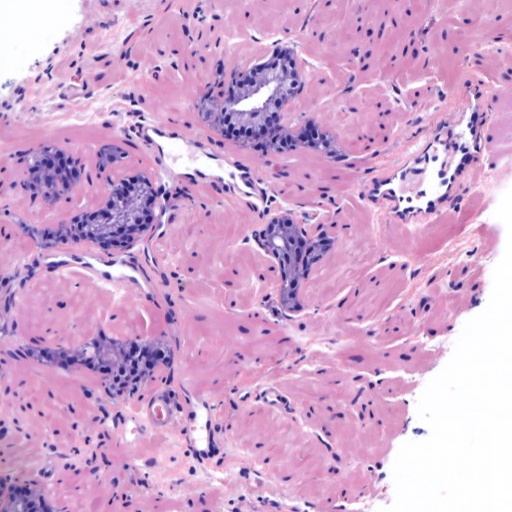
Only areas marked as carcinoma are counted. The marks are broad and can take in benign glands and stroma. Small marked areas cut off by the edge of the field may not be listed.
H&E section of a prostate core biopsy.
Diagnosis: adenocarcinoma
Gleason pattern 4: about 10% of the tissue